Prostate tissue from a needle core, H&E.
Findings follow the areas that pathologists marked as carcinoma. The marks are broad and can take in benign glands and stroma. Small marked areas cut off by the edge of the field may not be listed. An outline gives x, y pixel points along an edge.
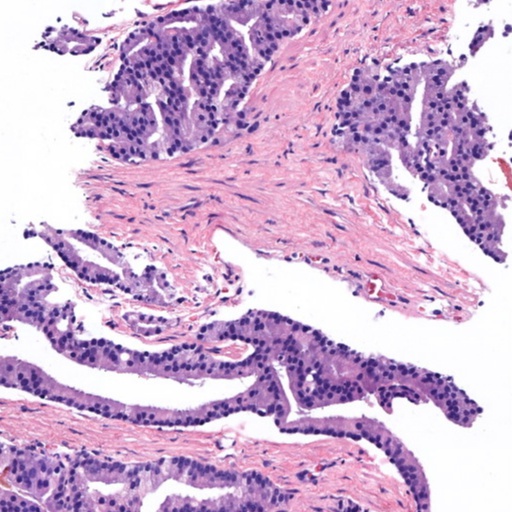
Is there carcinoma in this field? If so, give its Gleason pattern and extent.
Yes: adenocarcinoma, Gleason pattern 4.
Pattern 4 in about 20% of the tissue.
No cribriform glands.
Pattern 4:
(0, 434) (0, 511) (287, 511) (299, 502) (296, 490) (188, 455) (91, 461)
(336, 0) (231, 0) (150, 18) (122, 40) (109, 92) (82, 113) (72, 135) (110, 145) (126, 165) (192, 152) (242, 111) (267, 66) (325, 23)